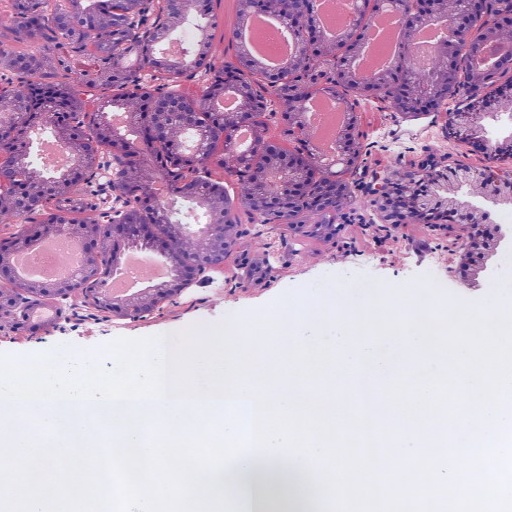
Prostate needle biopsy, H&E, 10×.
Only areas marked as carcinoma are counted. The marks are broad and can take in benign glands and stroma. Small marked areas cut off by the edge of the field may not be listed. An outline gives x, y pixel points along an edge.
Adenocarcinoma of the prostate, Gleason pattern 3 in nearly all of the tissue.
Pattern 3:
0,339 471,238 420,198 437,163 511,154 511,0 0,0